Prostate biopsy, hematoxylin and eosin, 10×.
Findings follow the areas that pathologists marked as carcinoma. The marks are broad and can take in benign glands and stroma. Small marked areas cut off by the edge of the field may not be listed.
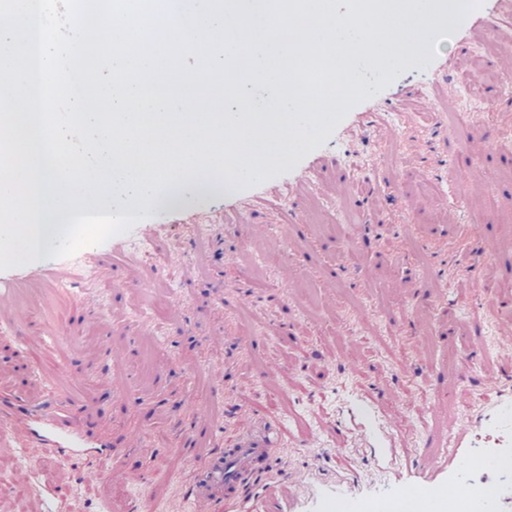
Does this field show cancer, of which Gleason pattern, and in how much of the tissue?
No carcinoma. Benign prostate.